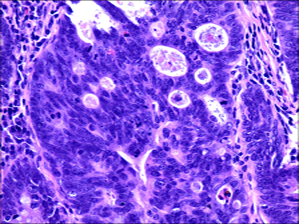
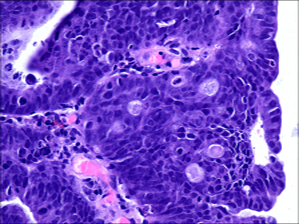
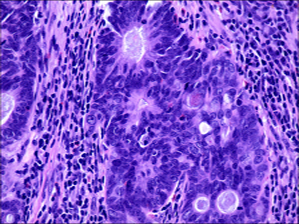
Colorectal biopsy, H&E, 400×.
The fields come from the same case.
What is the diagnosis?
Colorectal adenocarcinoma.